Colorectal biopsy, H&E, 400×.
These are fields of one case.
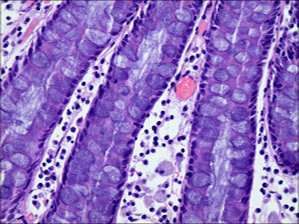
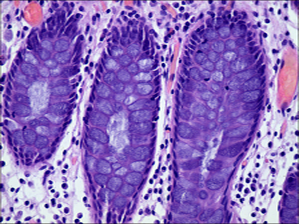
Impression: normal mucosa.